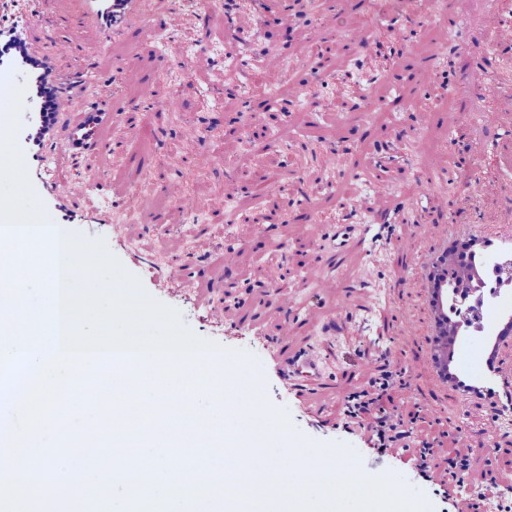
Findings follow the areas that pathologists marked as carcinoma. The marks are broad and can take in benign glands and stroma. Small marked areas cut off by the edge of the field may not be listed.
Prostate needle biopsy, H&E, 10×.
No carcinoma. Benign prostate.